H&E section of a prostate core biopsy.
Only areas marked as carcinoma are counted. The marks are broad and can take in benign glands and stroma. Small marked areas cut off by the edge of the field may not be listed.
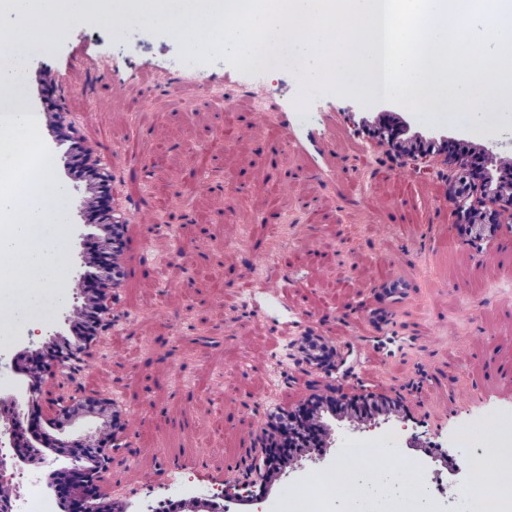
No carcinoma. Benign prostate.